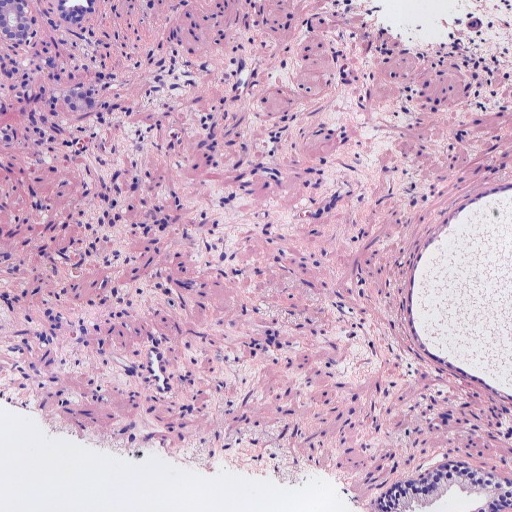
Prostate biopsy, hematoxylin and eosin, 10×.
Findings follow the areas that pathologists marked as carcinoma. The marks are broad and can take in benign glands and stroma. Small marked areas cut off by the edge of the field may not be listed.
Prostatic adenocarcinoma, Gleason pattern 4 in under 5% and pattern 3 in under 5% of the tissue.
No cribriform glands.